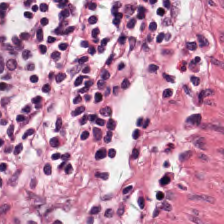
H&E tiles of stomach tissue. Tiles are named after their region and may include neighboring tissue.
Region of lymphocyte aggregate.
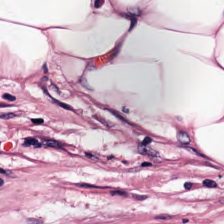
Region of adipose tissue.
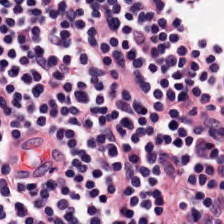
Region of lymphocyte aggregate.
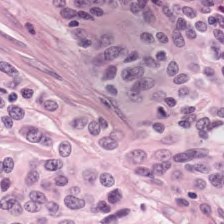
Region of tumor epithelium.
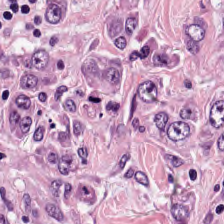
Region of tumor epithelium.
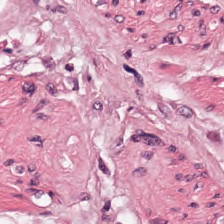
Region of smooth muscle.